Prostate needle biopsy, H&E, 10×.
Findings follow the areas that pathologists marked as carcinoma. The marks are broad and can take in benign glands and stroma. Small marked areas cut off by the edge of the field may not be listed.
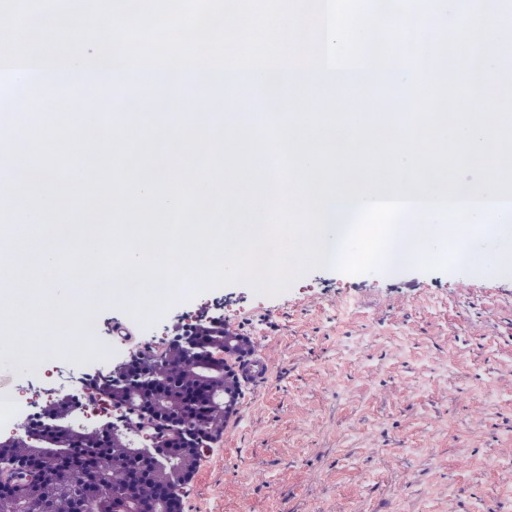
Adenocarcinoma, Gleason pattern 4 in about 30% of the tissue.
There is a cribriform component.